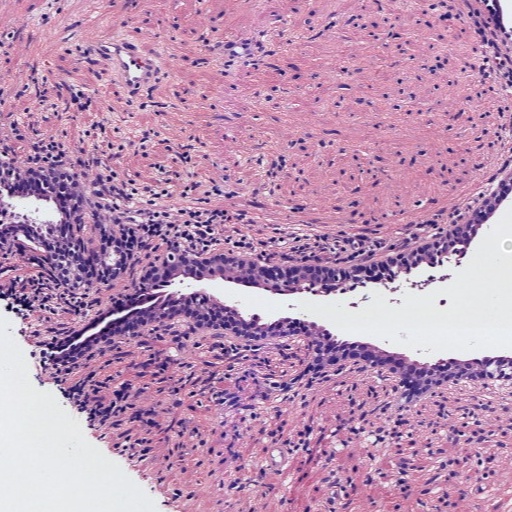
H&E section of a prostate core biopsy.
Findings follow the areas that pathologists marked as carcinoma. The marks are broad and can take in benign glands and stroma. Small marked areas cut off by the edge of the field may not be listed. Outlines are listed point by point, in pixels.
No carcinoma. Benign prostate.